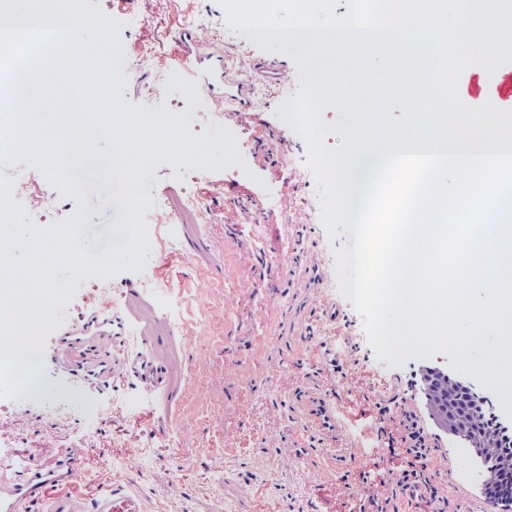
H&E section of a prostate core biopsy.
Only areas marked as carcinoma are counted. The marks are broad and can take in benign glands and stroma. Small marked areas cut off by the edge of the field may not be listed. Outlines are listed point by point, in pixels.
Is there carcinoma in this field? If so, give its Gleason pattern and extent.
Benign prostatic tissue; no carcinoma.